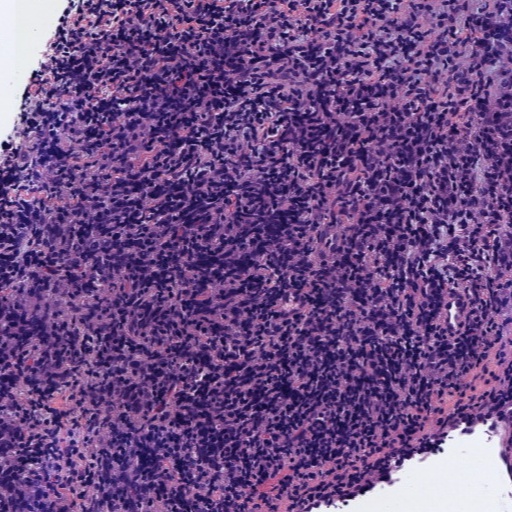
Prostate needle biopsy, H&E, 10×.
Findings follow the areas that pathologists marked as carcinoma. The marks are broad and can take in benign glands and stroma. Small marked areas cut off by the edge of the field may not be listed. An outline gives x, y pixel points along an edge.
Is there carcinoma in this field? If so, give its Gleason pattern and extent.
Yes: adenocarcinoma, Gleason pattern 5.
Pattern 5 in nearly all of the tissue.
Pattern 5:
511,0 160,0 108,29 0,213 0,511 256,511 506,357